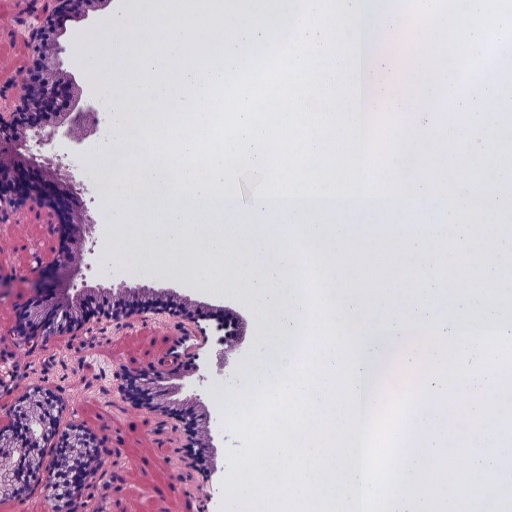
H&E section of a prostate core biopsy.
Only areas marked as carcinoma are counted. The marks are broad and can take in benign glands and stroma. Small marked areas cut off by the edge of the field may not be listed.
Benign prostatic tissue; no carcinoma.